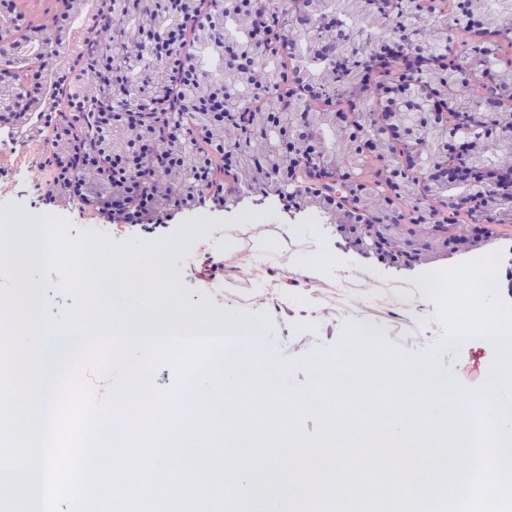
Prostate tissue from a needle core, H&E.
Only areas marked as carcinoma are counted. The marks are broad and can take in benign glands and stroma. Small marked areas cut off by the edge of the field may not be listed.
Diagnosis: adenocarcinoma
Gleason pattern 4: about 85% of the tissue
Cribriform pattern: absent.